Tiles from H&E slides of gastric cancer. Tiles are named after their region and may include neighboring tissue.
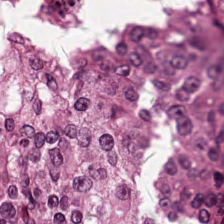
Region of tumor epithelium.
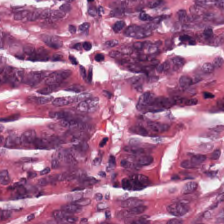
Region of tumor epithelium.
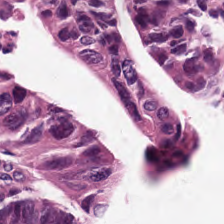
Region of tumor epithelium.
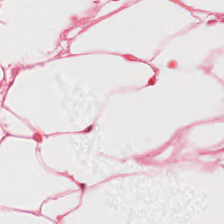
Region of adipose tissue.